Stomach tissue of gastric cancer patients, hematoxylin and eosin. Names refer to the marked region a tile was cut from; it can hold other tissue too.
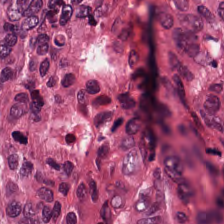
Region of tumor epithelium.